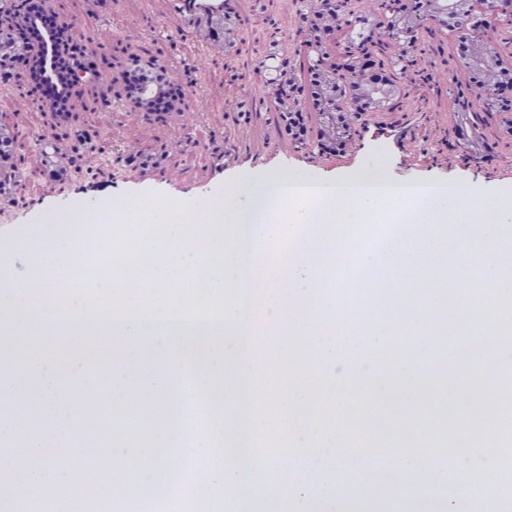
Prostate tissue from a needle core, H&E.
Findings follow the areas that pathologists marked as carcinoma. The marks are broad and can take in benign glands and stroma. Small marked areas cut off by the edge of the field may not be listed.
Adenocarcinoma, Gleason pattern 4 in about 90% of the tissue.
No cribriform glands.